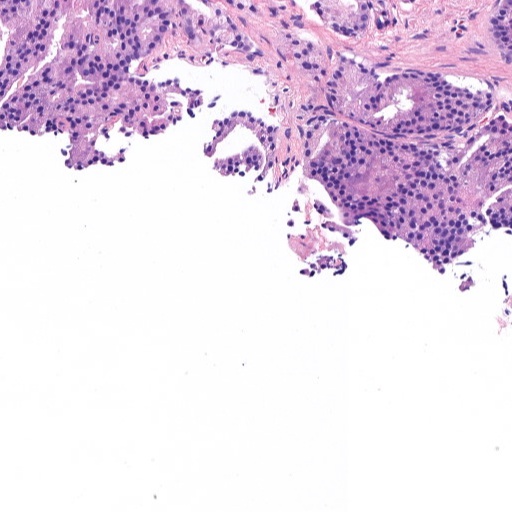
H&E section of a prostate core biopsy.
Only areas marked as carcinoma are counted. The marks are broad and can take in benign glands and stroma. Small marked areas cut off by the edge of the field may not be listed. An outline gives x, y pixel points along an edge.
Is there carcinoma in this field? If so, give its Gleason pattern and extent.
Yes: prostatic adenocarcinoma, Gleason pattern 4.
Pattern 4 in about 25% of the tissue.
Pattern 4:
0,122 65,141 134,127 154,109 145,61 208,39 250,0 0,0
252,1 271,6 275,11 296,14 307,28 320,30 325,34 339,34 341,36 348,36 349,38 359,38 360,36 367,35 389,25 407,7 409,2 413,0